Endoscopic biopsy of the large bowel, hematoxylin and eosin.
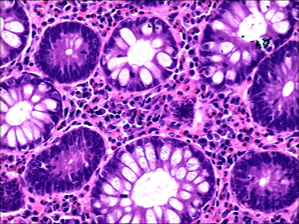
This is low-grade dysplasia (intraepithelial neoplasia).